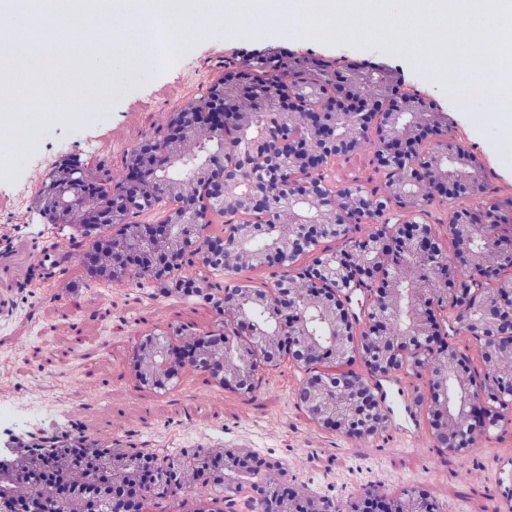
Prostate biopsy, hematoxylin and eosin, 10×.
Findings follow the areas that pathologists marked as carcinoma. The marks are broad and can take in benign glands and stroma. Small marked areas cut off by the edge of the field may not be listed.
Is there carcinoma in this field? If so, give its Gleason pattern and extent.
Yes: adenocarcinoma of the prostate, Gleason pattern 4.
Pattern 4 in about 75% of the tissue.
No cribriform glands.